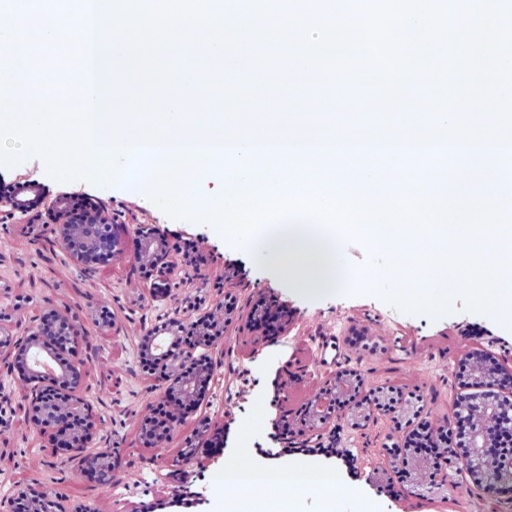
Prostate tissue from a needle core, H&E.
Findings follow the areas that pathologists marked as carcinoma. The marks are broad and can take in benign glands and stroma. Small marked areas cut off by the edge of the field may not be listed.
Adenocarcinoma, Gleason pattern 4 in about 15% and pattern 3 in about 10% of the tissue.
Cribriform pattern: absent.